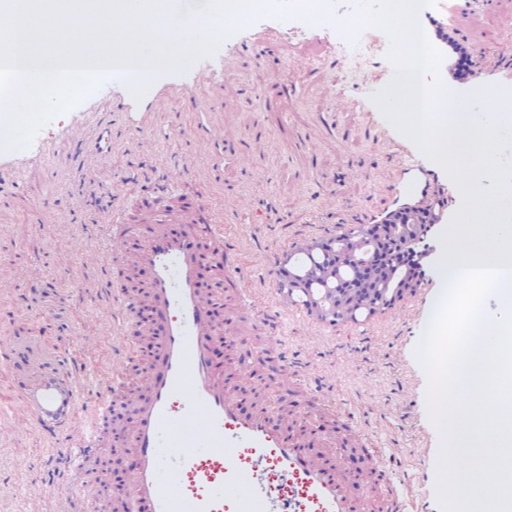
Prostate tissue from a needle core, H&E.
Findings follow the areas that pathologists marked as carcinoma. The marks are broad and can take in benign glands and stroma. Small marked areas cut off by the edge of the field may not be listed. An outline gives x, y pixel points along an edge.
Adenocarcinoma, Gleason pattern 4 in about 10% of the tissue.
No cribriform glands.
Pattern 4:
446,204 433,201 412,215 384,211 331,241 297,249 281,258 272,272 271,291 293,317 316,334 351,325 363,329 421,284 412,243 437,222